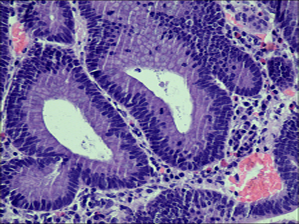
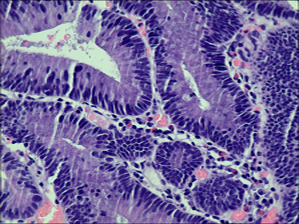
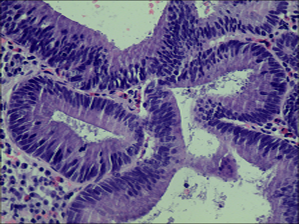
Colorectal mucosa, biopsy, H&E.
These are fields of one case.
The findings are those of low-grade dysplasia (intraepithelial neoplasia).